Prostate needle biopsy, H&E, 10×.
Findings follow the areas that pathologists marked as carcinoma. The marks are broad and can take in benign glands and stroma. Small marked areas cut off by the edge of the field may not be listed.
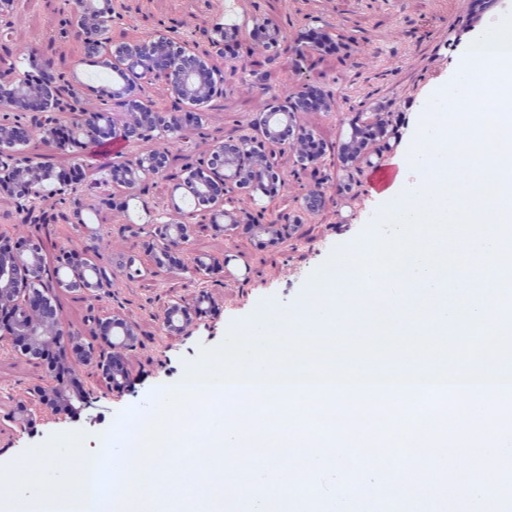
Diagnosis: prostatic adenocarcinoma
Gleason pattern 3: about 20% of the tissue
Gleason pattern 4: about 20% of the tissue